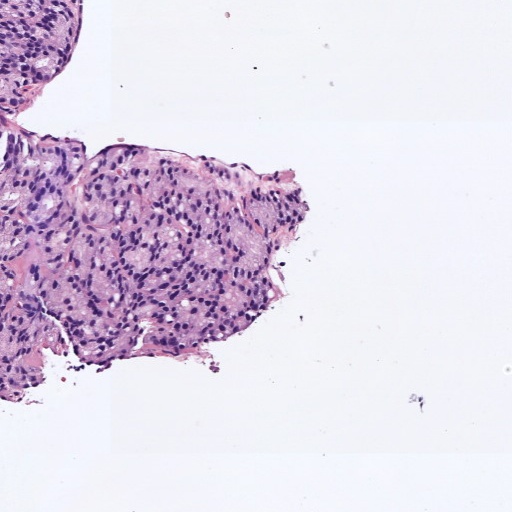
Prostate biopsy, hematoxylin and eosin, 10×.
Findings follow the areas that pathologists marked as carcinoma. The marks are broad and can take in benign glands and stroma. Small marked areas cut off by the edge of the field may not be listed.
Diagnosis: adenocarcinoma of the prostate
Gleason pattern 4: nearly all of the tissue
Cribriform pattern: absent.